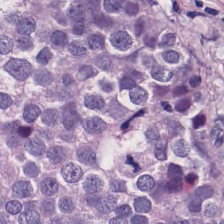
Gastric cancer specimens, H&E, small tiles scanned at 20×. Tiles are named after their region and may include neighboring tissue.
Tissue class: tumor epithelium.
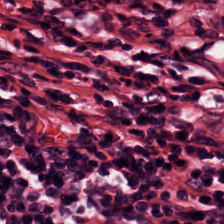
Tissue class: lymphocyte aggregate.
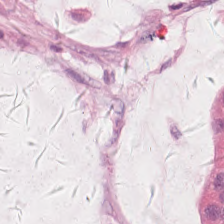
Tissue class: mucin.
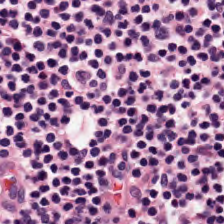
Tissue class: lymphocyte aggregate.
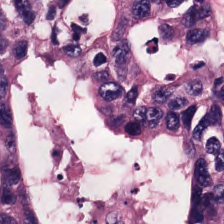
Tissue class: tumor epithelium.
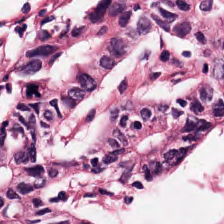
Tissue class: tumor epithelium.
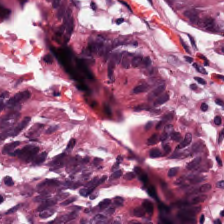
Tissue class: tumor epithelium.
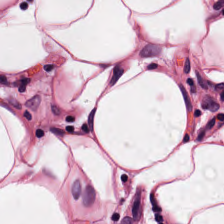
Tissue class: adipose tissue.